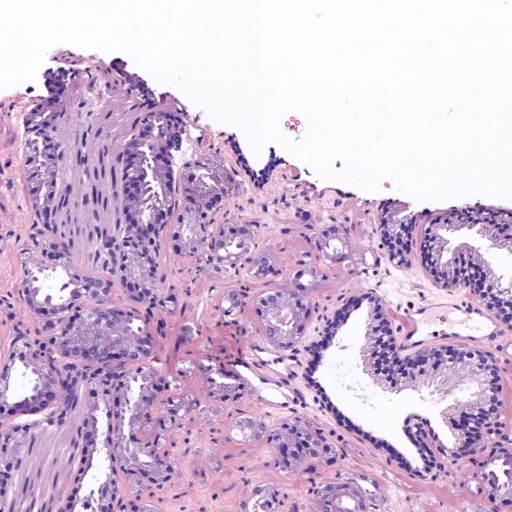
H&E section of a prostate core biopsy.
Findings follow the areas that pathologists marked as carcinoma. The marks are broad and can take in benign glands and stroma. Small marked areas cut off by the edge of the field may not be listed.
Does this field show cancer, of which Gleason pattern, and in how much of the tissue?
Yes: adenocarcinoma of the prostate, Gleason pattern 3.
Pattern 3 in about 45% of the tissue.